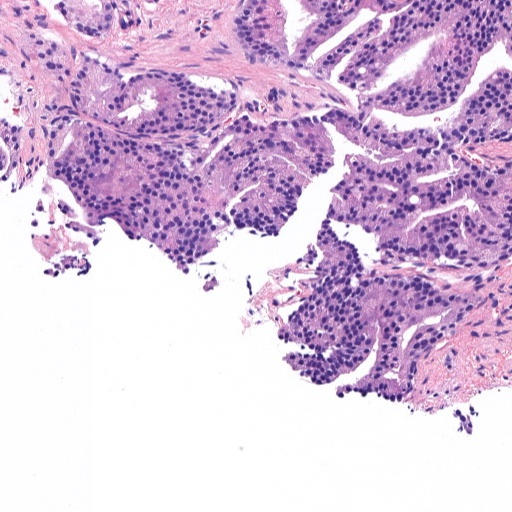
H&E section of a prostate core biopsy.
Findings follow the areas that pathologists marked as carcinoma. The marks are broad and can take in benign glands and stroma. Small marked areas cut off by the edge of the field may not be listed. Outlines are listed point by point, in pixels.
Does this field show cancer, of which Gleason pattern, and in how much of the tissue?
Yes: prostatic adenocarcinoma, Gleason pattern 4.
Pattern 4 in under 5% of the tissue.
Pattern 4:
0,1 3,4 15,6 19,11 40,14 51,28 64,30 69,34 83,34 85,36 92,36 93,38 103,38 104,36 111,35 133,25 151,7 153,2 157,0